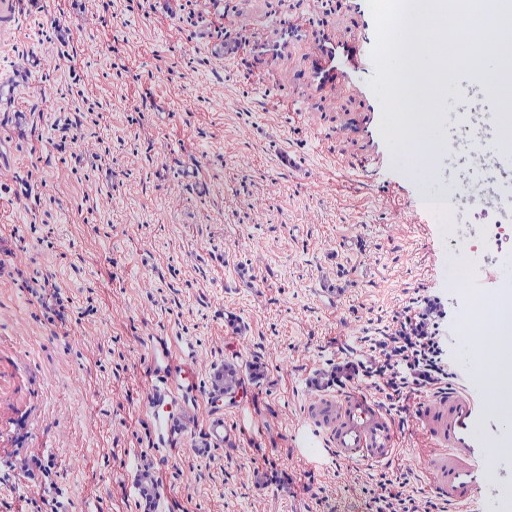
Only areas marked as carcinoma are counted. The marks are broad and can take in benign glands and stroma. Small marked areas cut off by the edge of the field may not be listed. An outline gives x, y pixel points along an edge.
Prostate biopsy, hematoxylin and eosin, 10×.
Adenocarcinoma of the prostate, Gleason pattern 5 in about 60% of the tissue.
Pattern 5:
(13, 63) (0, 82) (0, 194) (17, 209) (27, 211) (41, 198) (39, 186) (33, 176) (15, 167) (13, 157) (29, 152) (29, 146) (33, 143) (33, 117) (24, 108) (16, 107) (13, 90) (29, 80) (31, 70) (24, 64)
(98, 0) (95, 19) (105, 50) (119, 49) (108, 23) (116, 5) (129, 20) (140, 14) (158, 21) (167, 34) (145, 49) (143, 63) (130, 54) (103, 66) (93, 87) (75, 65) (81, 110) (56, 117) (40, 165) (71, 173) (74, 196) (57, 185) (26, 229) (83, 292) (74, 317) (63, 276) (46, 262) (19, 258) (15, 240) (0, 232) (0, 275) (12, 268) (17, 289) (58, 331) (42, 335) (37, 358) (24, 358) (0, 329) (0, 365) (12, 376) (17, 402) (0, 418) (0, 511) (179, 511) (169, 495) (185, 493) (184, 474) (172, 459) (179, 446) (195, 468) (208, 466) (219, 448) (234, 452) (255, 495) (305, 498) (315, 511) (341, 511) (310, 465) (295, 477) (279, 468) (273, 454) (292, 466) (294, 457) (272, 393) (302, 374) (291, 399) (295, 404) (309, 390) (322, 394) (308, 406) (306, 420) (331, 433) (343, 418) (338, 394) (360, 377) (390, 394) (447, 379) (429, 335) (429, 318) (445, 309) (431, 292) (414, 310) (407, 303) (386, 314) (350, 298) (351, 284) (361, 288) (371, 277) (368, 237) (341, 235) (335, 246) (313, 249) (318, 231) (291, 228) (279, 207) (273, 224) (258, 223) (259, 191) (249, 177) (231, 187) (231, 219) (256, 235) (287, 240) (304, 260) (295, 268) (299, 275) (284, 286) (268, 257) (258, 256) (262, 281) (278, 295) (272, 299) (242, 258) (218, 247) (212, 182) (239, 174) (204, 124) (219, 118) (222, 108) (202, 92) (169, 104) (159, 95) (160, 83) (188, 80) (197, 69) (226, 94) (273, 167) (303, 183) (311, 177) (308, 165) (268, 135) (258, 113) (258, 93) (290, 63) (303, 37) (298, 16) (245, 30) (242, 21) (255, 0); excluding (58, 346) (63, 355) (69, 359) (70, 369) (74, 375) (79, 376) (86, 373) (93, 380) (102, 378) (106, 380) (91, 412) (95, 430) (88, 466) (91, 495) (84, 508) (81, 508) (74, 499) (75, 478) (66, 462) (66, 450) (60, 423) (54, 414) (46, 408) (48, 377) (57, 377) (61, 373) (60, 361) (56, 354); excluding (213, 290) (218, 293) (220, 296) (228, 297) (232, 294) (236, 294) (240, 296) (248, 295) (250, 297) (250, 299) (258, 306) (267, 304) (273, 306) (276, 303) (280, 303) (283, 305) (293, 305) (294, 306) (295, 305) (298, 307) (300, 306) (301, 308) (304, 308) (307, 310) (307, 312) (301, 318) (289, 320) (281, 325) (259, 326) (256, 328) (254, 334) (253, 346) (255, 350) (259, 353) (260, 352) (261, 354) (266, 352) (269, 348) (269, 345) (275, 339) (283, 334) (288, 334) (292, 331) (299, 330) (306, 332) (308, 336) (310, 337) (305, 343) (299, 347) (293, 344) (286, 344) (287, 356) (296, 363) (284, 366) (282, 364) (281, 365) (275, 364) (271, 369) (270, 379) (265, 385) (266, 386) (262, 393) (263, 396) (261, 399) (253, 398) (254, 415) (261, 424) (268, 439) (271, 449) (270, 454) (268, 454) (267, 452) (261, 449) (261, 447) (259, 445) (260, 444) (258, 443) (259, 439) (253, 430) (250, 422) (250, 398) (258, 384) (267, 376) (267, 359) (265, 356) (257, 356) (253, 354) (250, 348) (252, 339) (252, 330) (250, 329) (251, 327) (249, 322) (245, 318) (246, 317) (242, 315) (235, 307) (219, 303) (215, 300) (213, 300) (212, 299) (213, 298) (212, 295)